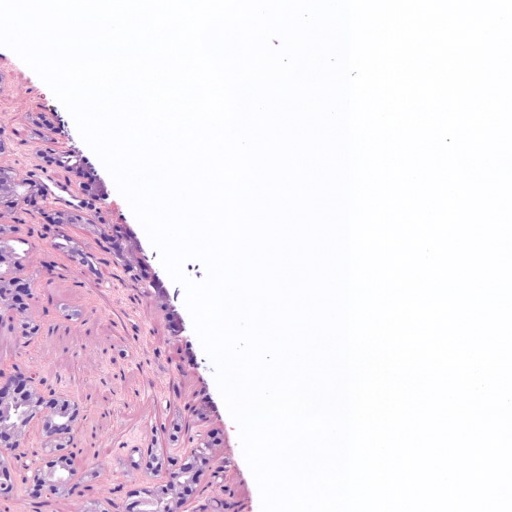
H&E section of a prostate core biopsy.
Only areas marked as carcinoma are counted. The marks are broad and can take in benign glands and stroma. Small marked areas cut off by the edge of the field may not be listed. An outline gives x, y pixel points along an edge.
Prostatic adenocarcinoma, Gleason pattern 4 in about 40% of the tissue.
No cribriform glands.
Pattern 4:
(2, 239) (0, 511) (207, 511) (200, 498) (225, 452) (228, 432) (223, 424) (198, 431) (185, 405) (173, 407) (165, 423) (157, 411) (144, 424) (140, 438) (111, 464) (82, 474) (77, 471) (72, 450) (81, 407) (50, 395) (13, 367) (38, 334) (49, 328) (81, 325) (92, 319) (92, 313) (52, 305) (24, 278) (36, 261) (30, 239)
(0, 73) (0, 224) (29, 200) (34, 187) (31, 179) (17, 178) (9, 169) (8, 153) (15, 137) (16, 118) (9, 113) (13, 100) (12, 88) (6, 75)